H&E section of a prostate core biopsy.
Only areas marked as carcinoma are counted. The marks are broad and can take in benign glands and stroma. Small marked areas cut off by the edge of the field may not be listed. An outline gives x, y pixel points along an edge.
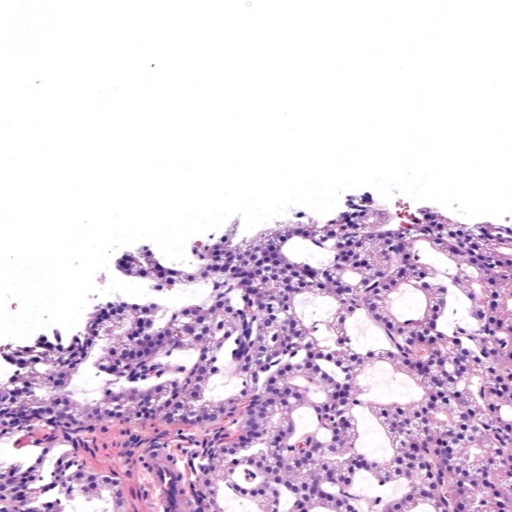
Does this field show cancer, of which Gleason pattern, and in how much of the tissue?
Yes: adenocarcinoma, Gleason pattern 4.
Pattern 4 in about 65% of the tissue.
Cribriform glands are present.
Pattern 4:
(271, 233) (267, 270) (204, 331) (174, 386) (209, 437) (192, 482) (204, 511) (227, 511) (226, 497) (253, 511) (511, 511) (511, 233) (457, 240) (424, 219)